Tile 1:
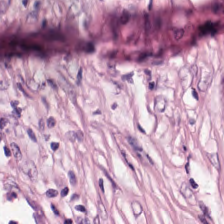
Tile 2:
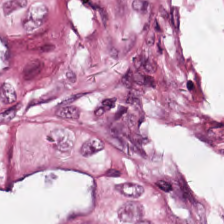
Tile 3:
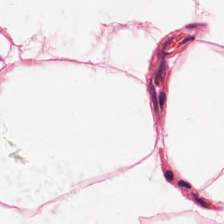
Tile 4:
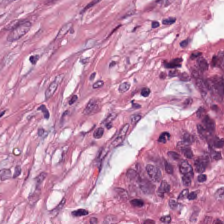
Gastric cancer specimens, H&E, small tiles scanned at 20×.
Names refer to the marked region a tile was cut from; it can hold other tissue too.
Tile 1: stroma.
Tile 2: tumor epithelium.
Tile 3: adipose tissue.
Tile 4: stroma.